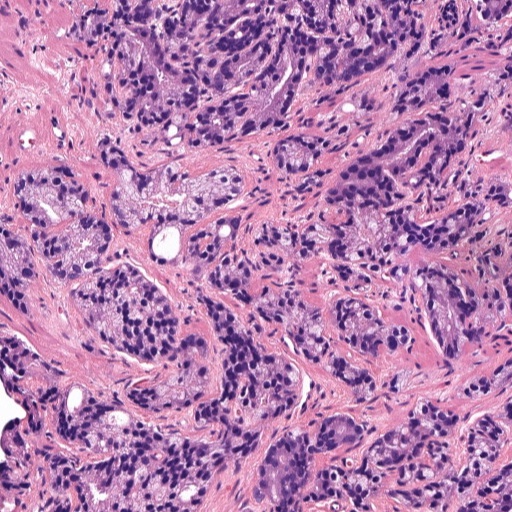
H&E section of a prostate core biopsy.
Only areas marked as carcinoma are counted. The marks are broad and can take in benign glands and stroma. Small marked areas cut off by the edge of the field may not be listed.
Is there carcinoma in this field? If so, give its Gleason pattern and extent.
Yes: adenocarcinoma of the prostate, Gleason pattern 4.
Pattern 4 in nearly all of the tissue.